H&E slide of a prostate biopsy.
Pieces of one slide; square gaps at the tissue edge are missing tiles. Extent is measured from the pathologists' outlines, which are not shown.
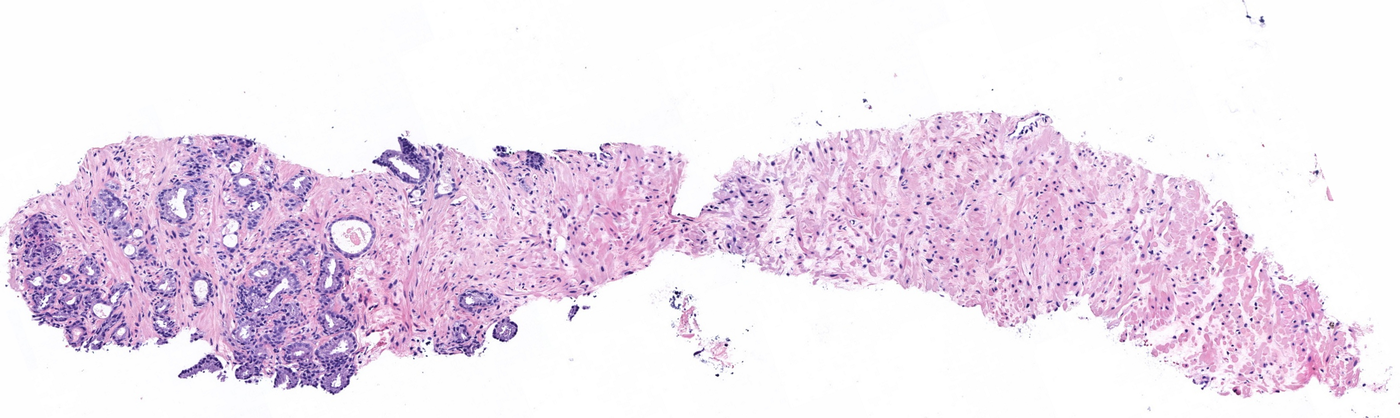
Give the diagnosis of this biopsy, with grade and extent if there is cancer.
Adenocarcinoma, Gleason score 3+3=6, grade group 1.
Carcinoma involves about 25% of the tissue.